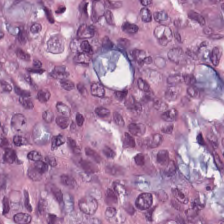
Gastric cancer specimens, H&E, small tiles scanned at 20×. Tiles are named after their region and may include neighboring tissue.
Tissue class: tumor epithelium.
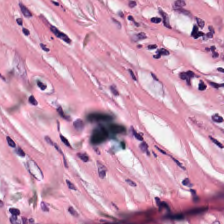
Tissue class: muscle.
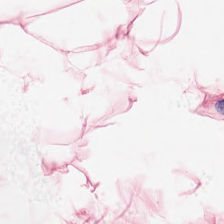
Tissue class: adipose tissue.
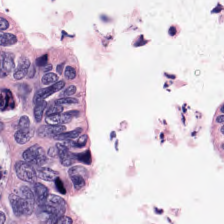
Tissue class: tumor epithelium.